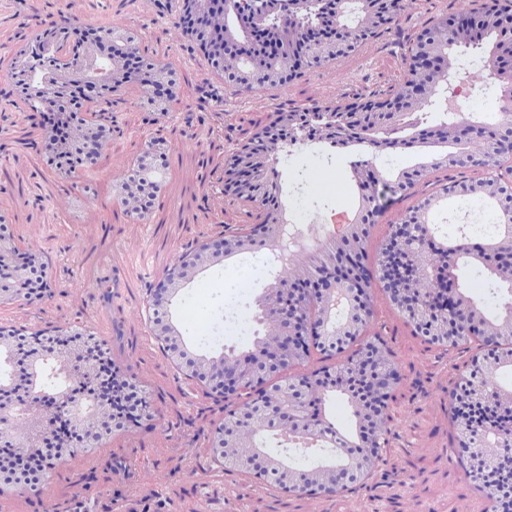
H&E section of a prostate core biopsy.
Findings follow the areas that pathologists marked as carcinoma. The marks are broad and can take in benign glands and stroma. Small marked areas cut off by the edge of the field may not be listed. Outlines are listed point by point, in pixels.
Adenocarcinoma of the prostate, Gleason pattern 4 in nearly all of the tissue.
Cribriform glands are present.
Pattern 4:
11,45 35,151 0,153 0,490 353,497 405,450 410,397 469,511 511,511 511,0 139,0 127,26